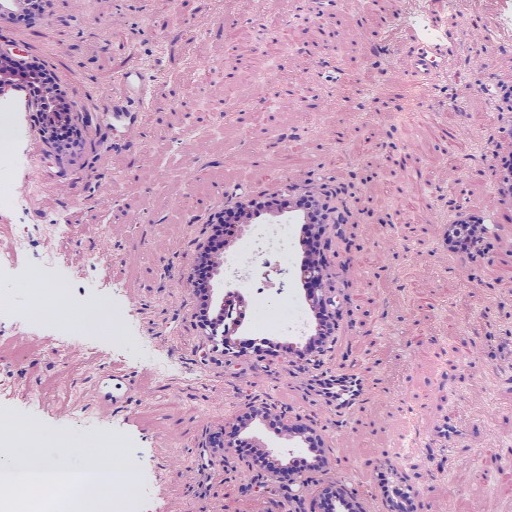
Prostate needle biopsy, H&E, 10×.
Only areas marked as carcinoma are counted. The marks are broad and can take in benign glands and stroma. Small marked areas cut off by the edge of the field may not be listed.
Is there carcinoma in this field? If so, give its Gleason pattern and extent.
No carcinoma. Benign prostate.